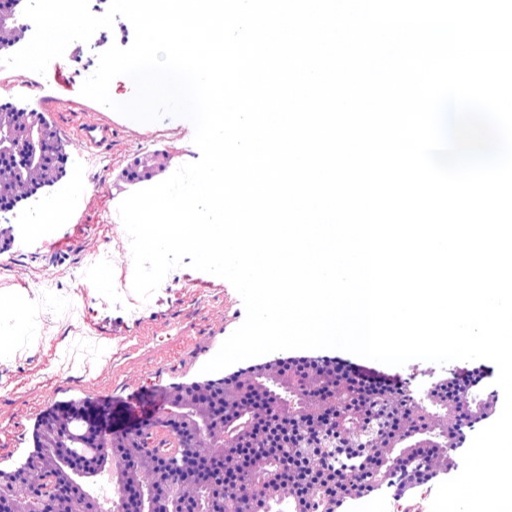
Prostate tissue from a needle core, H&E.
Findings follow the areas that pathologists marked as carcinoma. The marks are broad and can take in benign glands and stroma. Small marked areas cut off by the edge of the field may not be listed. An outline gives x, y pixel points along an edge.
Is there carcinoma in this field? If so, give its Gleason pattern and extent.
Yes: adenocarcinoma, Gleason pattern 4.
Pattern 4 in about 60% of the tissue.
No cribriform glands.
Pattern 4:
(498, 397) (442, 410) (399, 372) (275, 356) (162, 379) (152, 410) (112, 439) (97, 411) (50, 407) (25, 463) (0, 476) (0, 511) (328, 511) (447, 476) (441, 446) (465, 445)
(0, 87) (0, 208) (54, 194) (77, 172) (77, 153) (62, 116)